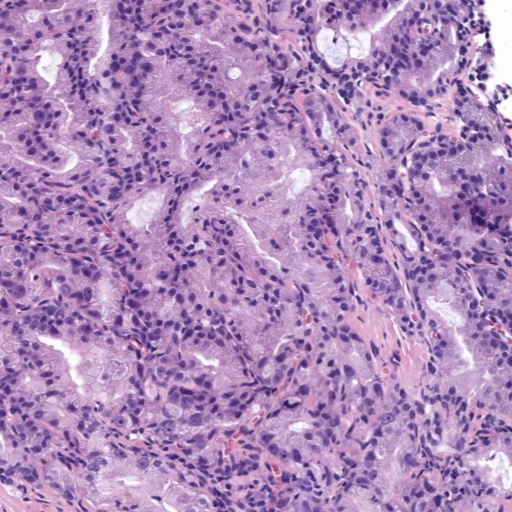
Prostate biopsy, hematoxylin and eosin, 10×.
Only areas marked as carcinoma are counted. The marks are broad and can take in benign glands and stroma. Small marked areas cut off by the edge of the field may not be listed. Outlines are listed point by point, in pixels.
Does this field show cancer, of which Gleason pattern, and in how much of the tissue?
Yes: adenocarcinoma, Gleason pattern 4.
Pattern 4 in nearly all of the tissue.
Pattern 4:
0,0 0,511 511,511 487,0